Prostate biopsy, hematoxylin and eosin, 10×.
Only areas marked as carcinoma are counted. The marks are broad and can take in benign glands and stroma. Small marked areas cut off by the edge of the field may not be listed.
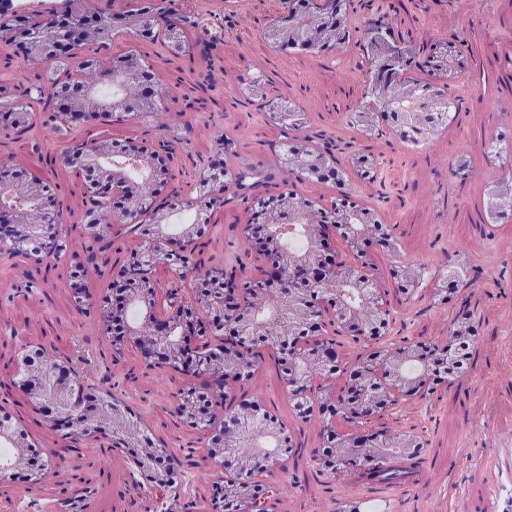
Diagnosis: adenocarcinoma of the prostate
Gleason pattern 4: about 85% of the tissue
Cribriform pattern: absent.